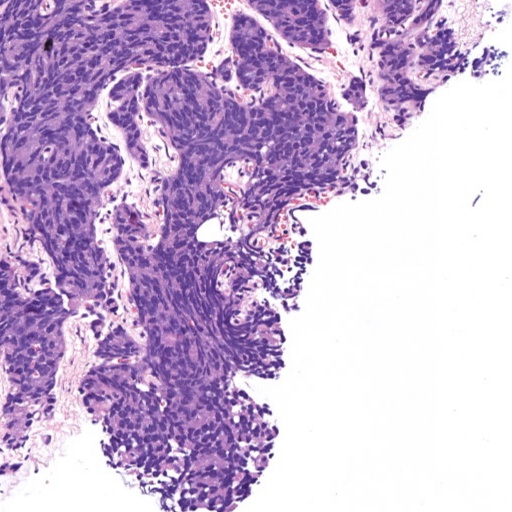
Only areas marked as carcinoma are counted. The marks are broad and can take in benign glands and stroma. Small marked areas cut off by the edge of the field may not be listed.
H&E section of a prostate core biopsy.
Diagnosis: adenocarcinoma
Gleason pattern 5: about 85% of the tissue